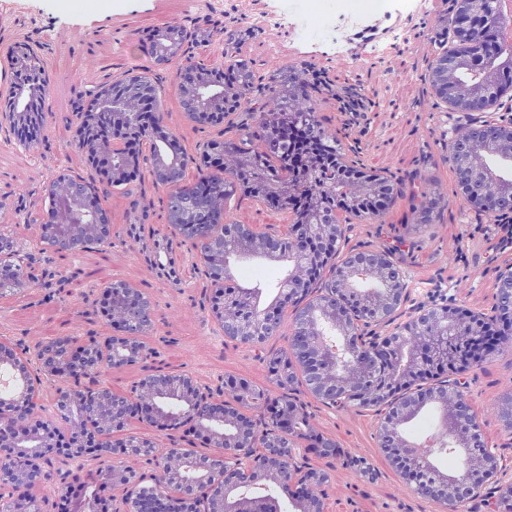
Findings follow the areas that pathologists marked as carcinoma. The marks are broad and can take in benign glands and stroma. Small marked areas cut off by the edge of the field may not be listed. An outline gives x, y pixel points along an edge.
Prostate biopsy, hematoxylin and eosin, 10×.
Diagnosis: adenocarcinoma
Gleason pattern 3: about 90% of the tissue
Pattern 3:
(511, 0) (444, 0) (418, 81) (448, 161) (398, 174) (359, 161) (381, 119) (351, 73) (245, 76) (266, 32) (148, 24) (139, 72) (42, 102) (45, 43) (15, 39) (19, 155) (48, 191) (0, 188) (0, 511) (324, 511) (340, 477) (511, 511)